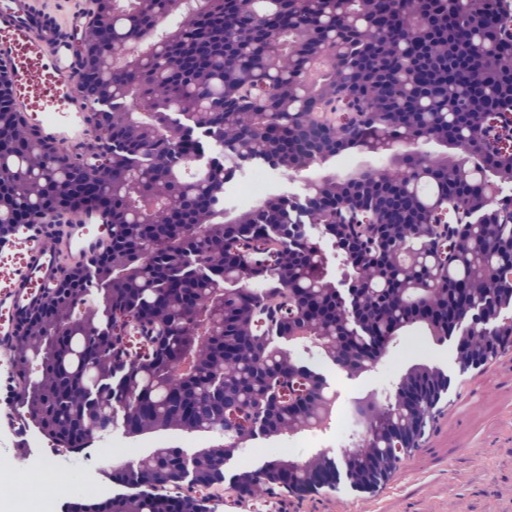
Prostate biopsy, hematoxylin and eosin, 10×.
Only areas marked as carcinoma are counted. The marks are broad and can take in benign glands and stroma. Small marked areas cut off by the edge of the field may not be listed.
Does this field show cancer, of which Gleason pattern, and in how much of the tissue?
Yes: adenocarcinoma of the prostate, Gleason pattern 4.
Pattern 4 in nearly all of the tissue.
There is a cribriform component.